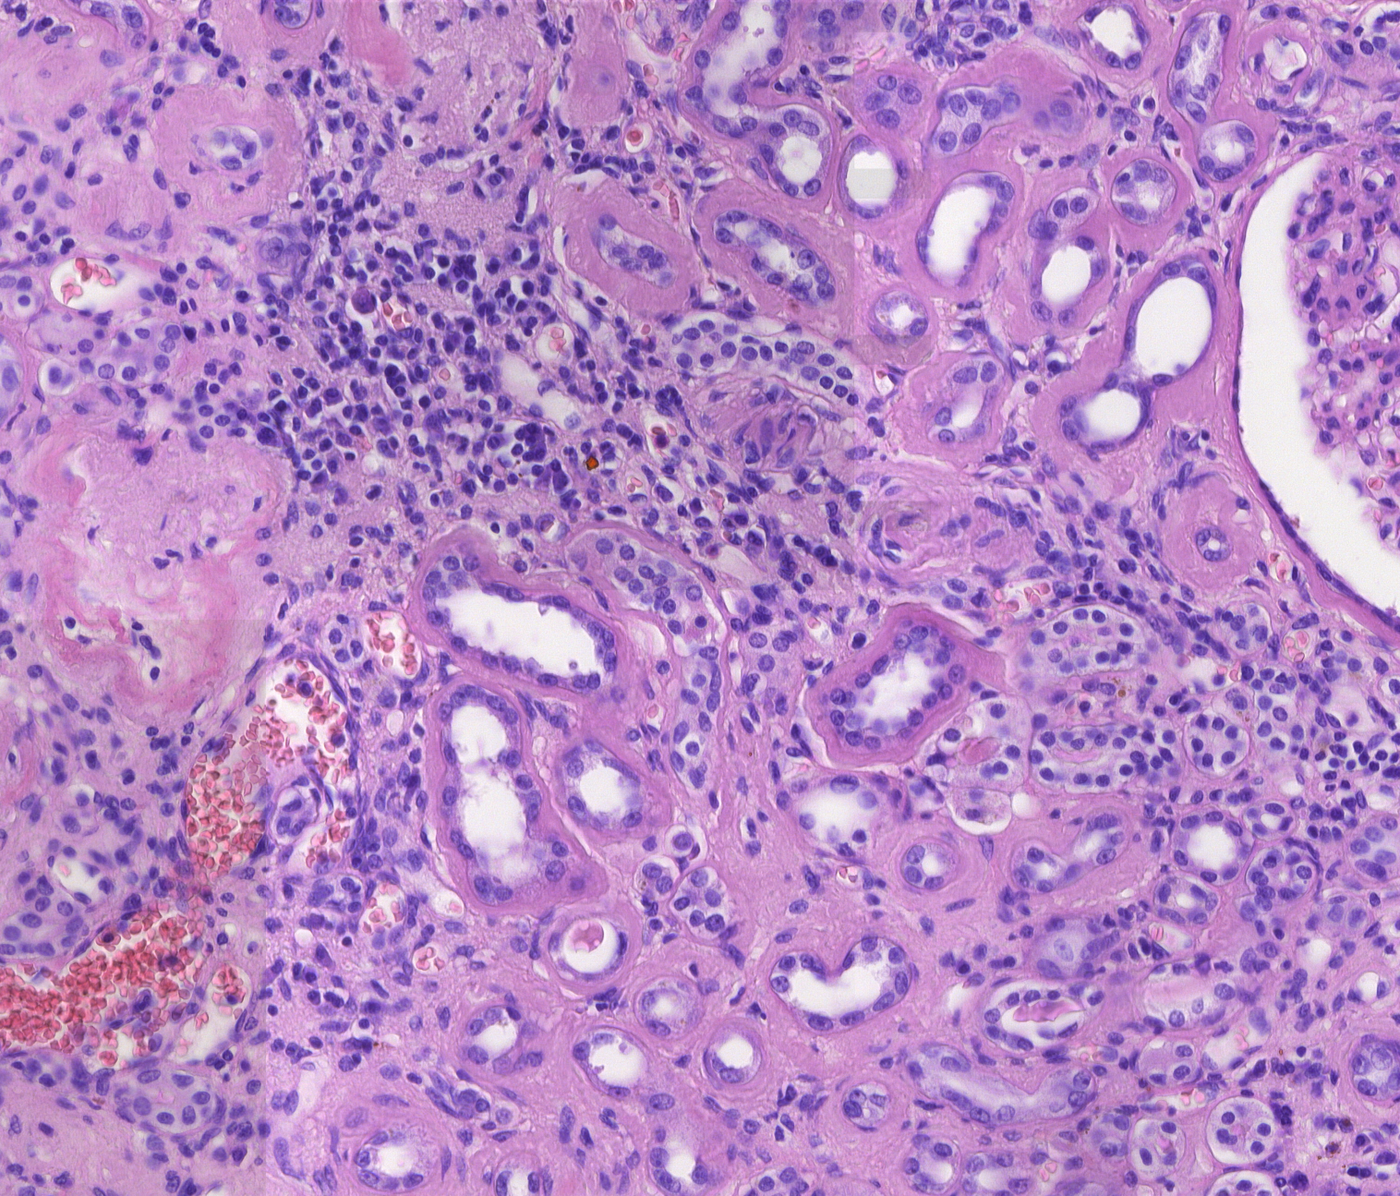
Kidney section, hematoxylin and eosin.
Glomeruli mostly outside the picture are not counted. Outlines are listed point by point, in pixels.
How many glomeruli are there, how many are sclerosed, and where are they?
One non-sclerosed glomerulus.
Non-sclerosed:
- (1397, 113) (1280, 146) (1204, 266) (1207, 401) (1256, 531) (1359, 624) (1399, 637) (cut by the edge)